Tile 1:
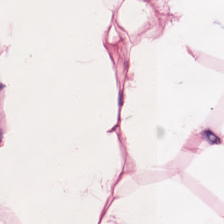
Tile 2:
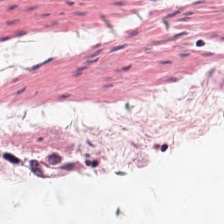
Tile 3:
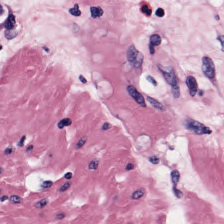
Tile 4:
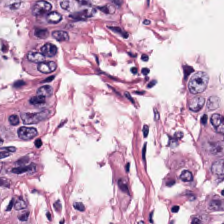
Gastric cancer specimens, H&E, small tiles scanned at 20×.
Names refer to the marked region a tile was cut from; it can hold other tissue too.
Tile 1: adipose tissue.
Tile 2: smooth muscle.
Tile 3: smooth muscle.
Tile 4: tumor epithelium.